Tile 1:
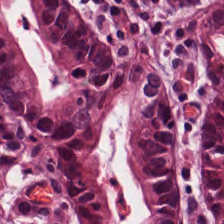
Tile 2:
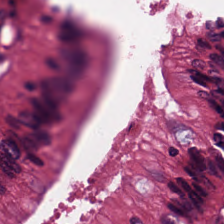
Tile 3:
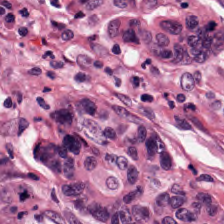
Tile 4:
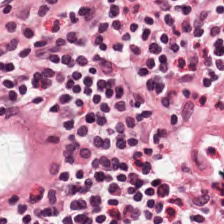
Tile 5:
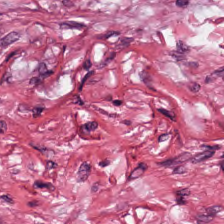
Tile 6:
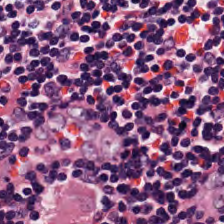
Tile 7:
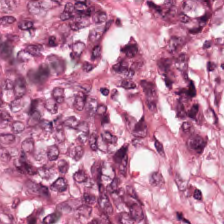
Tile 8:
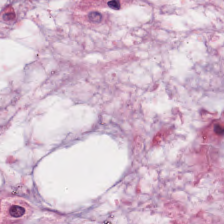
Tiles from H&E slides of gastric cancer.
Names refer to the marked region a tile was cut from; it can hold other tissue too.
Tile 1: tumor epithelium.
Tile 2: normal mucosa.
Tile 3: tumor epithelium.
Tile 4: lymphocyte aggregate.
Tile 5: stroma.
Tile 6: lymphocyte aggregate.
Tile 7: tumor epithelium.
Tile 8: mucus.